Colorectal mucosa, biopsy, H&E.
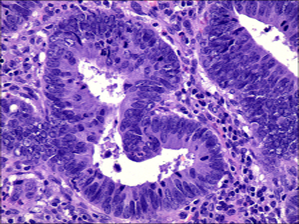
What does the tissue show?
Colorectal adenocarcinoma.